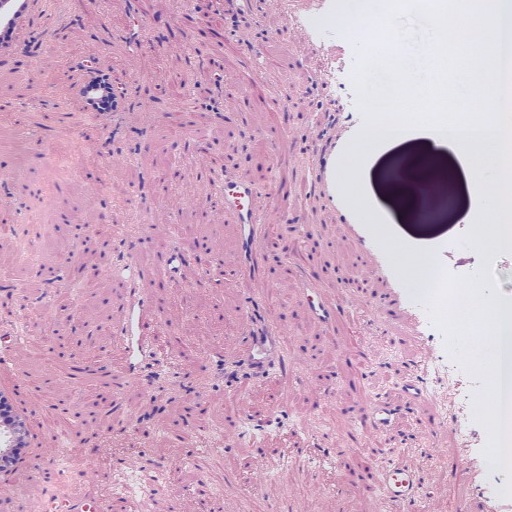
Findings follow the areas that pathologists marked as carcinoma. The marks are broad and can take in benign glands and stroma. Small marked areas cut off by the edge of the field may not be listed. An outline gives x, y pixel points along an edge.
Prostate tissue from a needle core, H&E.
Benign prostatic tissue; no carcinoma.